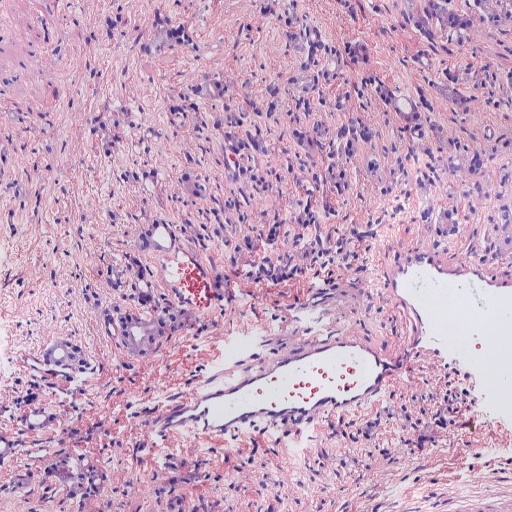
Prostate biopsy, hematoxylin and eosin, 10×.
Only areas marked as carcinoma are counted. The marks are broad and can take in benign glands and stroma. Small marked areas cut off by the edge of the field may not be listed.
Prostatic adenocarcinoma, Gleason pattern 5 in about 85% of the tissue.